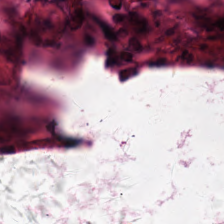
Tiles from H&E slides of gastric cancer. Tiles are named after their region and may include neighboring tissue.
Tissue type: mucin.
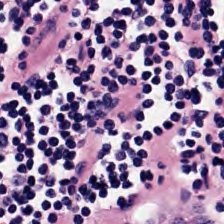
Tissue type: lymphocyte aggregate.
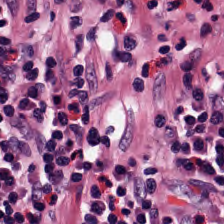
Tissue type: stroma.
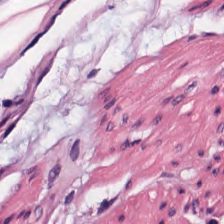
Tissue type: smooth muscle.